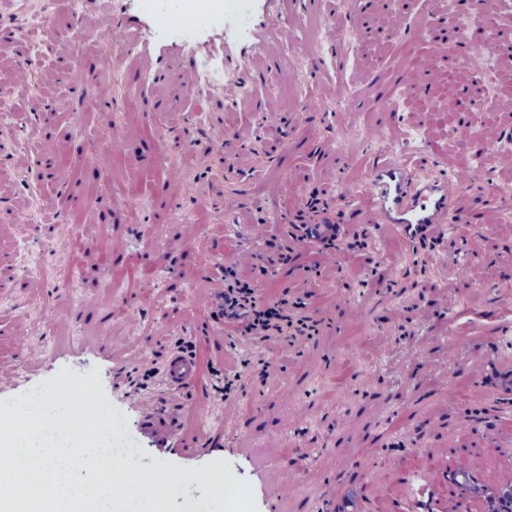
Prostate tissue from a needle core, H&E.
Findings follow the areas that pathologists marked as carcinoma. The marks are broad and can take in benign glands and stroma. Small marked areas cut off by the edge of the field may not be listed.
Adenocarcinoma of the prostate, Gleason pattern 5 in under 5% of the tissue.